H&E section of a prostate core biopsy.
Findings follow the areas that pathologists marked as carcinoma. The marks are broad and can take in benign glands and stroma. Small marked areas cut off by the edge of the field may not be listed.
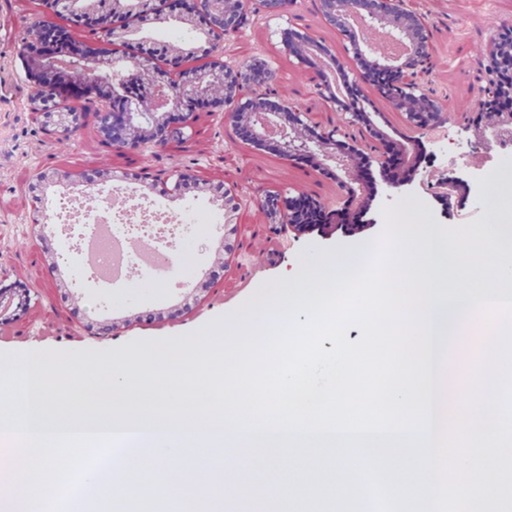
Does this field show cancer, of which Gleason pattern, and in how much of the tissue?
Yes: adenocarcinoma, Gleason pattern 3.
Pattern 3 in about 65% of the tissue.